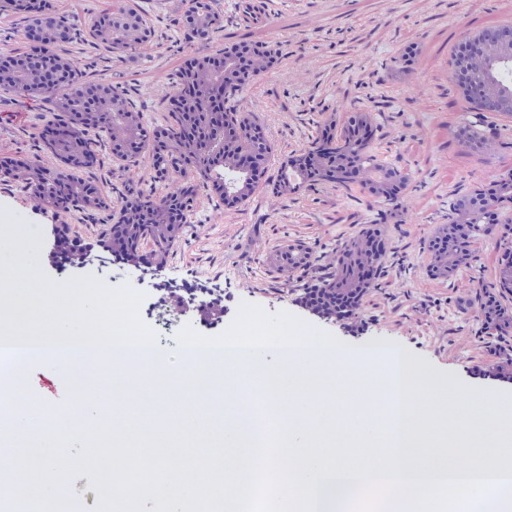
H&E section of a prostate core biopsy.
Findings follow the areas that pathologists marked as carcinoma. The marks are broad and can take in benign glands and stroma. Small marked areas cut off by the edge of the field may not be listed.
Adenocarcinoma, Gleason pattern 3 in about 40% and pattern 4 in about 25% of the tissue.